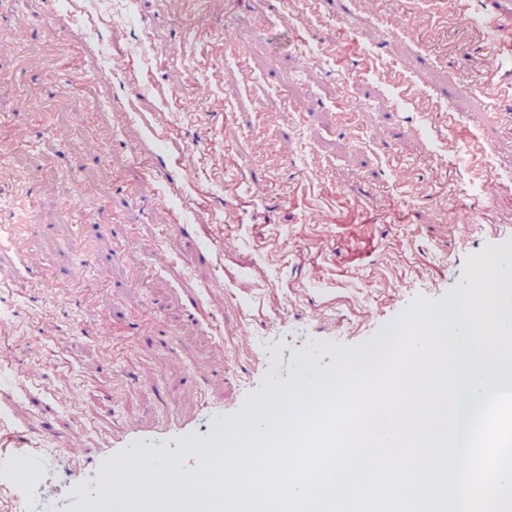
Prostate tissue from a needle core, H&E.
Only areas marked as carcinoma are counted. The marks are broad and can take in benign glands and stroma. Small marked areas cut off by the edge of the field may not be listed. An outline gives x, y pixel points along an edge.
Benign prostatic tissue; no carcinoma.